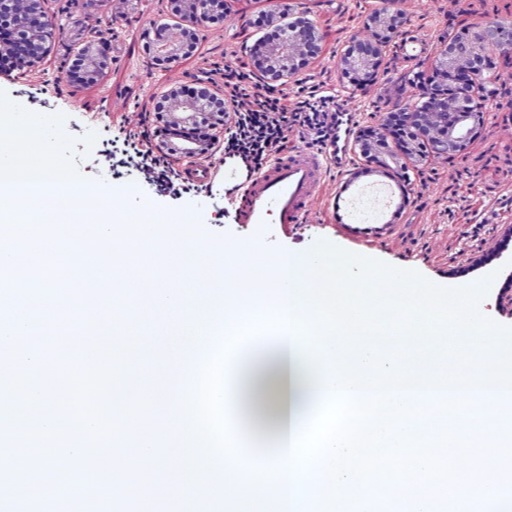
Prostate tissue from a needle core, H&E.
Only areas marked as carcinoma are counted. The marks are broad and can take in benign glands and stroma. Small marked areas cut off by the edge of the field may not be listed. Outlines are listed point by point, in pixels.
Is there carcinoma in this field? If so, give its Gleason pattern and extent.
Yes: adenocarcinoma, Gleason patterns 3 and 4.
Pattern 3 in about 35% and pattern 4 in about 15% of the tissue.
Pattern 3:
65,80 84,106 150,153 158,167 198,173 188,168 230,149 230,136 219,128 224,111 241,93 290,85 359,95 383,80 390,67 383,53 413,24 419,4 169,0 166,24 140,55 124,54 107,35 80,46
378,167 360,169 341,186 334,215 344,229 359,234 373,232 395,223 405,213 408,197 402,182
Pattern 4:
0,0 0,76 27,77 54,58 58,41 55,19 42,0
511,23 482,22 460,29 431,71 415,69 407,76 412,91 401,108 366,119 349,133 351,153 397,180 395,175 415,184 428,163 469,149 487,126 482,101 494,92 496,70 511,52